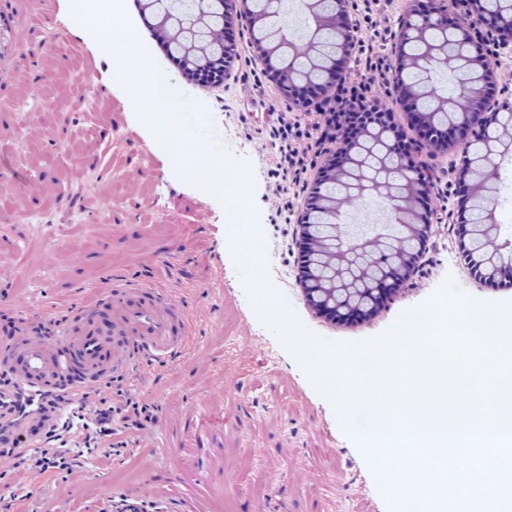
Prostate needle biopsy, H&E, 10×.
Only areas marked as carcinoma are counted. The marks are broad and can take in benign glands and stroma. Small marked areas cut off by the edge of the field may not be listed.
No carcinoma. Benign prostate.